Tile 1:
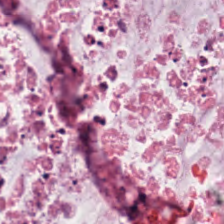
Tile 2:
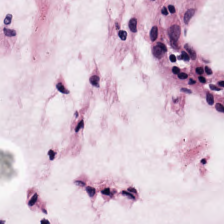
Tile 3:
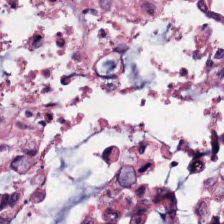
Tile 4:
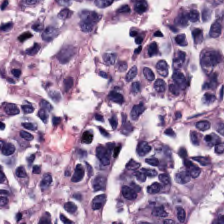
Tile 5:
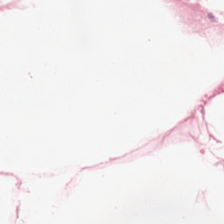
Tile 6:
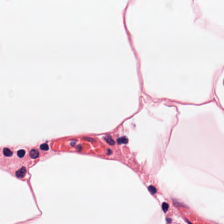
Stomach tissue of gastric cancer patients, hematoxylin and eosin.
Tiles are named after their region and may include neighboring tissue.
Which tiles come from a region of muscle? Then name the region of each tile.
None of them.
Tile 1: debris.
Tile 2: mucus.
Tile 3: mucus.
Tile 4: tumor epithelium.
Tile 5: adipose tissue.
Tile 6: adipose tissue.